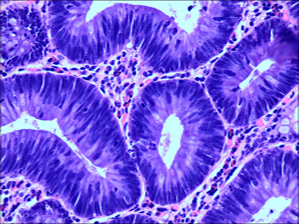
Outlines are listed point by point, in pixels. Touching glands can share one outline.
H&E section of a colorectal biopsy at high power.
Epithelium:
(32, 9) (23, 7) (0, 13) (0, 68) (3, 71) (41, 57) (47, 37) (40, 18)
(1, 80) (0, 171) (36, 175) (50, 192) (69, 196) (74, 213) (82, 217) (109, 215) (137, 201) (135, 164) (124, 149) (113, 106) (94, 85) (52, 73)
(51, 34) (75, 62) (95, 64) (102, 48) (140, 44) (155, 70) (182, 73) (235, 40) (244, 0) (50, 0)
(179, 77) (143, 89) (130, 114) (130, 136) (147, 183) (146, 195) (161, 205) (178, 202) (196, 188) (223, 145) (223, 128) (195, 81)
(298, 156) (289, 151) (260, 154) (248, 161) (240, 180) (230, 185) (201, 223) (298, 223)
(298, 25) (286, 27) (273, 16) (254, 28) (249, 41) (214, 64) (203, 82) (224, 118) (253, 121) (298, 84)
The findings are those of low-grade dysplasia (intraepithelial neoplasia).